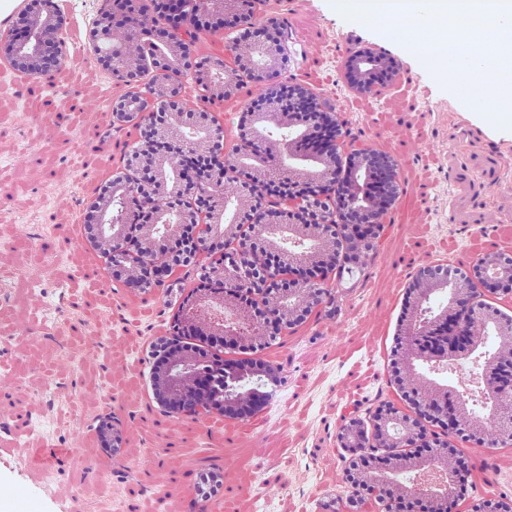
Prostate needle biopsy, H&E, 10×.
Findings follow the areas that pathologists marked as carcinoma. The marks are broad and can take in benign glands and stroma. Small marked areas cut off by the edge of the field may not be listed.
Adenocarcinoma of the prostate, Gleason pattern 3 in about 70% of the tissue.